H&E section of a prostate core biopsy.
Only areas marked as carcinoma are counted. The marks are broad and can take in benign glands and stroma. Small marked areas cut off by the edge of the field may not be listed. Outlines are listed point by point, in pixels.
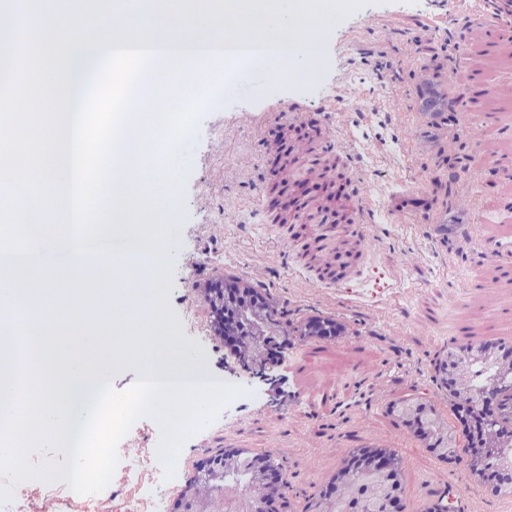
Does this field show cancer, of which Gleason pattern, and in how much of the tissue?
Yes: adenocarcinoma, Gleason pattern 3.
Pattern 3 in about 25% of the tissue.
Pattern 3:
511,326 480,339 417,340 386,356 415,378 379,396 372,428 335,462 312,466 276,431 247,431 199,445 170,511 462,511 468,502 491,509 511,506